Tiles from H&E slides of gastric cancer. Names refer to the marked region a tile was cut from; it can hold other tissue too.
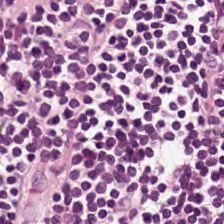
Lymphocyte aggregate.